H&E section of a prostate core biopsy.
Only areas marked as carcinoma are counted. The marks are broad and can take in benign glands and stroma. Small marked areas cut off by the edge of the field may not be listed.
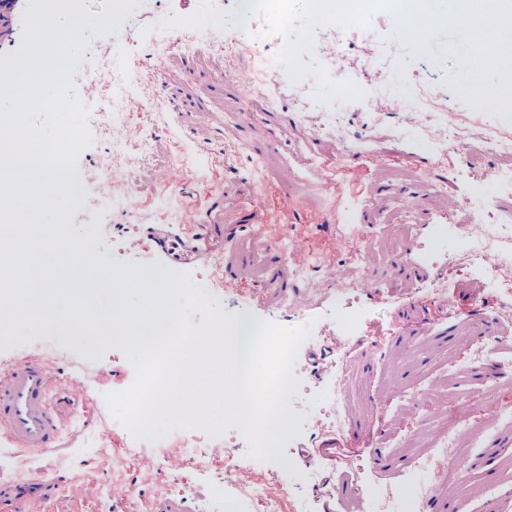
No carcinoma. Benign prostate.